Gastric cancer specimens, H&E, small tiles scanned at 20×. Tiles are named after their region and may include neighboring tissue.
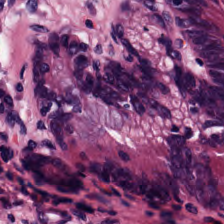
Tumor epithelium.
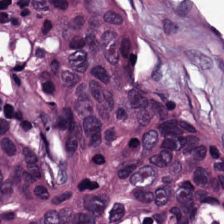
Tumor epithelium.
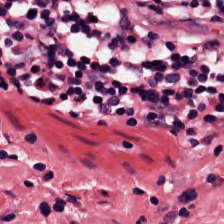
Lymphocyte aggregate.
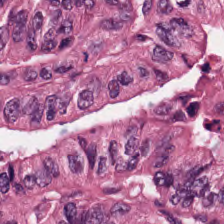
Tumor epithelium.